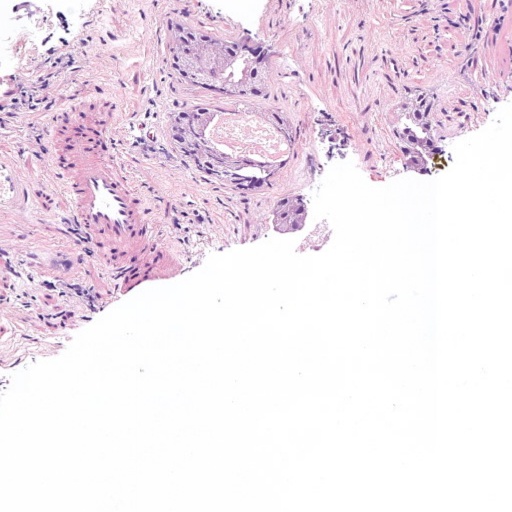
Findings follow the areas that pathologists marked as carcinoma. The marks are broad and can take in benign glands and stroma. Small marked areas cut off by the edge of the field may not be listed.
Prostate biopsy, hematoxylin and eosin, 10×.
Adenocarcinoma of the prostate, Gleason pattern 3 in about 15% of the tissue.